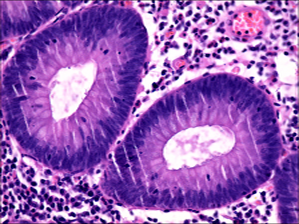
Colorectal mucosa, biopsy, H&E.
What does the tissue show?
Low-grade dysplasia (intraepithelial neoplasia).